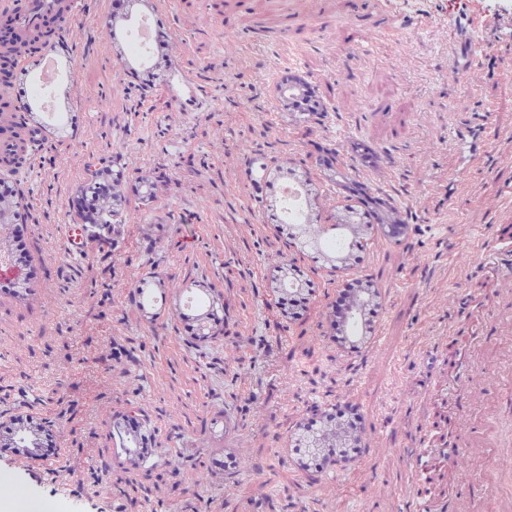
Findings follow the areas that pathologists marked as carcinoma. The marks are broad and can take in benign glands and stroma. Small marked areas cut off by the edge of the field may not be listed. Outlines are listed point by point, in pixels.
Prostate tissue from a needle core, H&E.
Adenocarcinoma, Gleason pattern 3 in about 10% and pattern 4 in about 10% of the tissue.
Pattern 3:
377,274 366,273 344,285 324,312 320,324 311,322 317,301 315,290 292,259 276,260 266,270 260,299 272,320 286,327 312,323 329,338 317,368 302,376 296,387 294,399 300,414 294,416 281,437 247,444 233,443 233,424 237,423 232,419 231,406 224,399 210,408 203,421 203,431 207,434 207,441 202,445 203,455 192,449 168,449 157,438 142,436 141,419 128,407 115,410 106,419 104,431 48,427 39,412 0,407 0,453 16,465 32,468 53,460 56,441 105,440 105,460 112,473 136,469 142,476 152,476 174,455 183,462 200,458 206,463 208,472 235,483 244,473 239,463 241,452 263,449 288,437 290,443 282,454 285,468 323,482 351,474 366,463 373,426 361,401 347,400 353,370 364,359 373,335 384,323 388,312 387,297
55,40 20,67 14,97 35,133 48,140 68,141 76,133 79,115 72,105 76,78 72,48 64,41
280,74 276,81 281,101 287,107 286,108 296,116 301,116 302,119 312,124 320,123 321,120 324,120 325,108 313,95 309,85 304,82 305,80 291,71
Pattern 4:
109,151 96,160 85,162 84,172 87,179 70,194 68,209 76,221 85,228 88,244 101,244 116,249 121,246 127,227 127,213 122,195 127,163 120,152
108,0 103,28 110,60 127,79 153,93 173,62 171,24 154,0
181,285 174,291 173,296 174,320 177,331 182,340 193,348 206,348 217,341 222,332 219,332 227,314 225,302 217,291 200,282
246,155 243,187 261,224 330,277 357,273 377,237 399,243 411,230 408,210 394,191 358,173 361,166 386,168 386,160 357,135 326,141 301,138 296,162 268,152